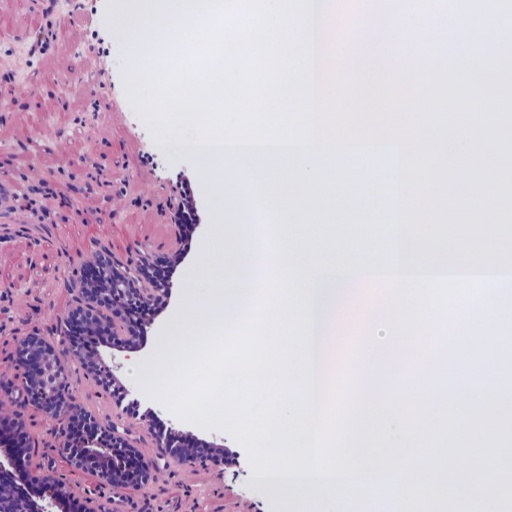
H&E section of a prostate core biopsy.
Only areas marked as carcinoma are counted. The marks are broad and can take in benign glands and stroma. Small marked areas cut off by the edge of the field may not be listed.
Benign prostatic tissue; no carcinoma.